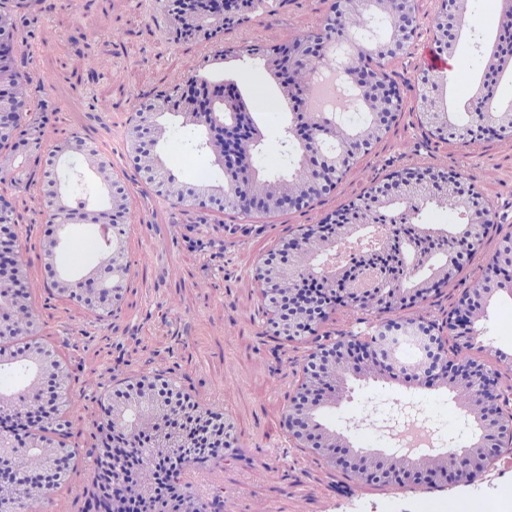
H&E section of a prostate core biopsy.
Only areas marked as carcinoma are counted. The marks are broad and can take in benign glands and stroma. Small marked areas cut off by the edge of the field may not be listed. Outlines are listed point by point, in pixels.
Prostatic adenocarcinoma, Gleason pattern 4 in about 80% of the tissue.
There is a cribriform component.
Pattern 4:
0,0 0,367 31,365 0,389 0,511 46,509 77,479 57,511 215,511 181,476 243,442 242,412 183,371 118,371 78,393 141,269 133,180 214,292 239,288 230,241 254,249 248,317 292,357 279,428 304,457 395,491 511,455 511,349 490,341 493,299 511,301 511,0 472,45 484,62 460,118 449,75 470,0 141,0 161,44 194,54 122,108 121,161 89,130 50,132 32,70 53,0